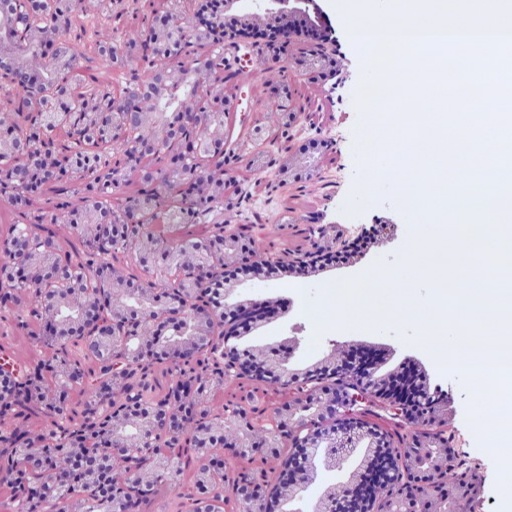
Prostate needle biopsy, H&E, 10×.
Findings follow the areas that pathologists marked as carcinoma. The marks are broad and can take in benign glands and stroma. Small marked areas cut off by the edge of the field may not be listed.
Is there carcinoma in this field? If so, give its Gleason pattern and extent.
Yes: prostatic adenocarcinoma, Gleason pattern 4.
Pattern 4 in about 70% of the tissue.